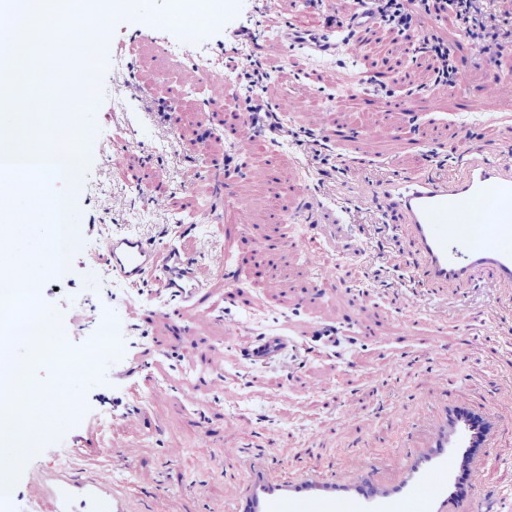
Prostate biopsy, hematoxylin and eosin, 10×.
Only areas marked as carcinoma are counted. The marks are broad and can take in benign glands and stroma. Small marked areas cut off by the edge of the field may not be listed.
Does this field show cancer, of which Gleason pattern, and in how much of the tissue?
Benign prostatic tissue; no carcinoma.